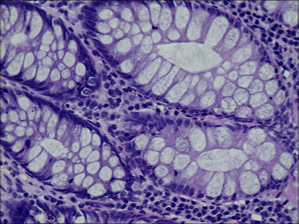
Colorectal mucosa, biopsy, H&E.
Findings: benign colorectal glands without dysplasia.